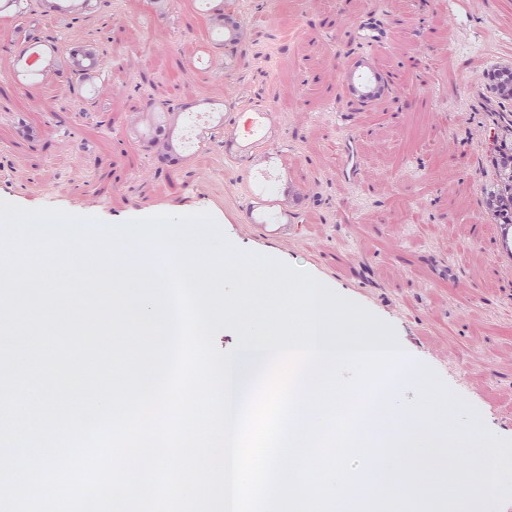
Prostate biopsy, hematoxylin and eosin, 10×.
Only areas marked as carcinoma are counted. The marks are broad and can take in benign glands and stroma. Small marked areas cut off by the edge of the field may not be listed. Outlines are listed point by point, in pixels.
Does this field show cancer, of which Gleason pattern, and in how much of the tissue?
Yes: prostatic adenocarcinoma, Gleason pattern 4.
Pattern 4 in about 25% of the tissue.
No cribriform glands.
Pattern 4:
0,0 0,20 9,26 4,43 14,52 10,72 14,82 23,91 50,77 56,82 70,83 72,97 78,105 92,107 104,97 123,99 123,94 118,93 110,84 108,61 103,52 79,42 73,43 65,48 66,60 61,58 57,64 55,40 45,34 26,29 30,7 35,0
40,0 46,10 79,14 95,14 117,1 136,7 156,27 169,23 174,18 178,0
190,0 191,8 205,24 205,40 185,51 186,66 194,77 217,84 216,97 160,103 139,95 131,99 128,96 127,101 135,107 126,114 131,145 140,155 152,152 164,168 174,168 199,159 218,131 227,134 229,163 247,168 241,207 244,222 263,233 293,234 293,216 309,202 306,185 292,179 285,170 284,149 290,140 284,138 272,153 266,151 274,128 273,117 260,103 232,100 222,94 220,77 226,77 232,63 239,62 249,42 247,28 236,13 242,0 209,0 208,4
381,19 366,16 356,21 352,30 356,55 347,63 333,90 315,110 315,115 323,113 340,99 351,99 361,105 374,105 385,95 384,75 368,60 370,47 387,38 387,27
497,53 483,60 478,70 478,82 482,92 490,100 511,108 511,56
508,130 496,142 492,152 492,165 496,171 485,182 482,206 502,226 511,257 511,130